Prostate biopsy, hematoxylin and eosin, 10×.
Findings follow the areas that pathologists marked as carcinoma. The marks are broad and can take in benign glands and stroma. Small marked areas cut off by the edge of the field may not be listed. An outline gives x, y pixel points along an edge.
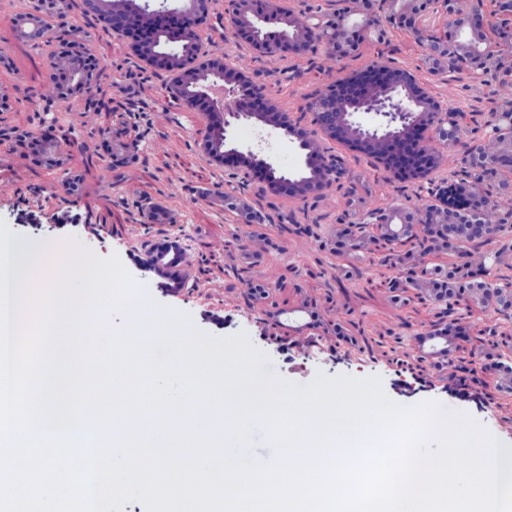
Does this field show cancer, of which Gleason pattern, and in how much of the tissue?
Yes: prostatic adenocarcinoma, Gleason pattern 4.
Pattern 4 in nearly all of the tissue.
Pattern 4:
(0, 0) (5, 198) (101, 212) (392, 378) (511, 392) (511, 0)